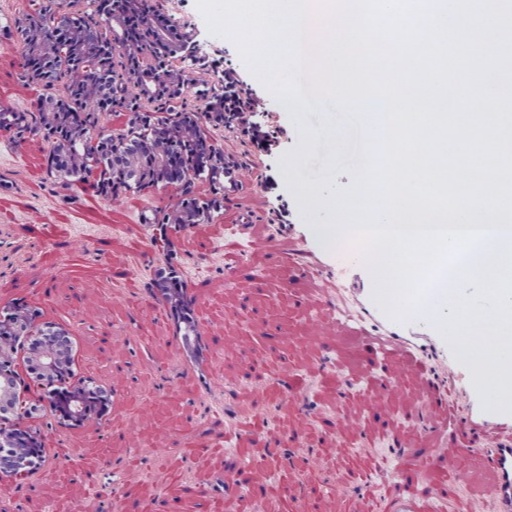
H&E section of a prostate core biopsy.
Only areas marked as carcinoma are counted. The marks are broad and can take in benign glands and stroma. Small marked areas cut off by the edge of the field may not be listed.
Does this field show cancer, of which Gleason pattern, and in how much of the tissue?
Yes: prostatic adenocarcinoma, Gleason pattern 4.
Pattern 4 in about 40% of the tissue.